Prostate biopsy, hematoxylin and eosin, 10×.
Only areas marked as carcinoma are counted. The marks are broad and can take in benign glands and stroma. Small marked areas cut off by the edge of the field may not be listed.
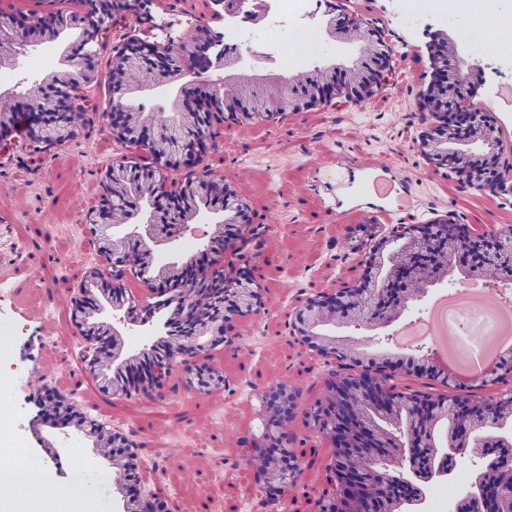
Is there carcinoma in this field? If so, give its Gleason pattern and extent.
No carcinoma. Benign prostate.